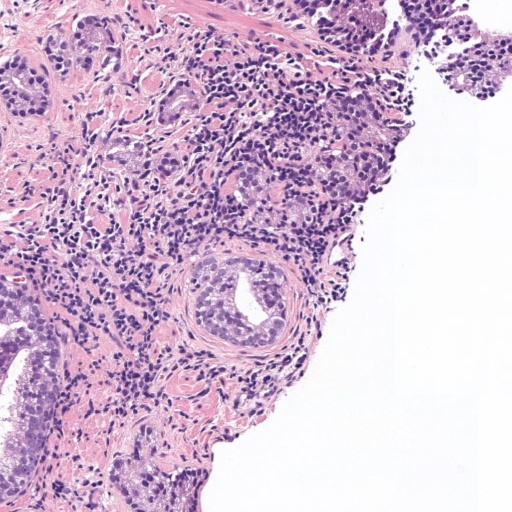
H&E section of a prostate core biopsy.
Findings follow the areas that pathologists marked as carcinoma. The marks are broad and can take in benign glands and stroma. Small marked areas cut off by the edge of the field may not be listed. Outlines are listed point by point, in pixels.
Adenocarcinoma of the prostate, Gleason pattern 3 in under 5% of the tissue.
Pattern 3:
118,22 84,11 70,22 38,32 34,48 0,50 0,155 9,130 22,120 47,113 67,83 97,78 118,67 126,55 124,31